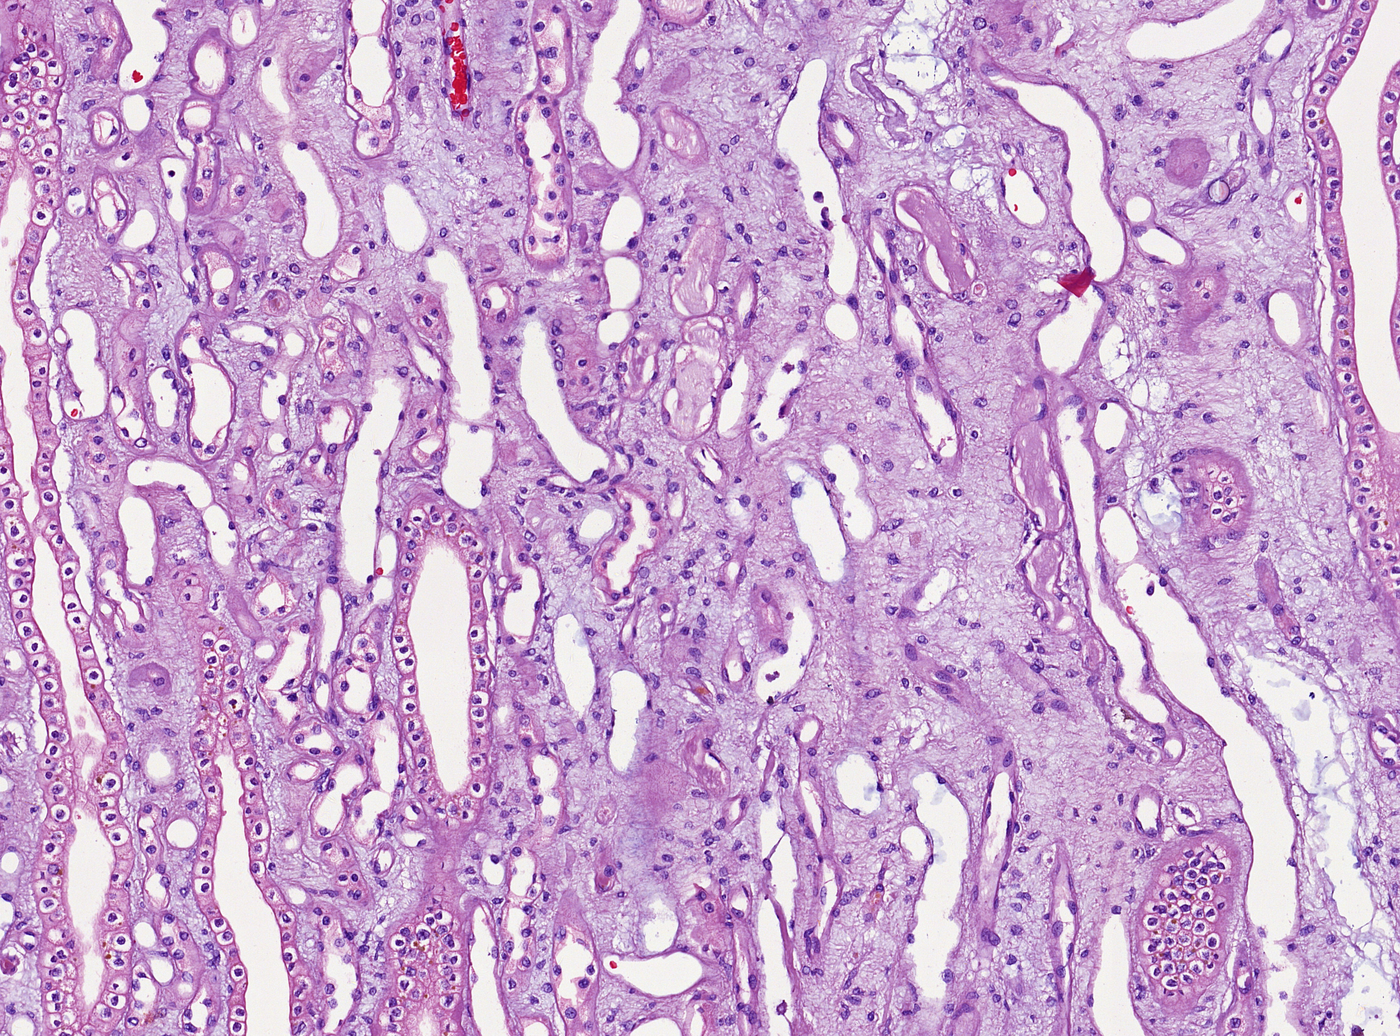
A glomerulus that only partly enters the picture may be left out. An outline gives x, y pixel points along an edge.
Section of human kidney.
No glomeruli in this field.